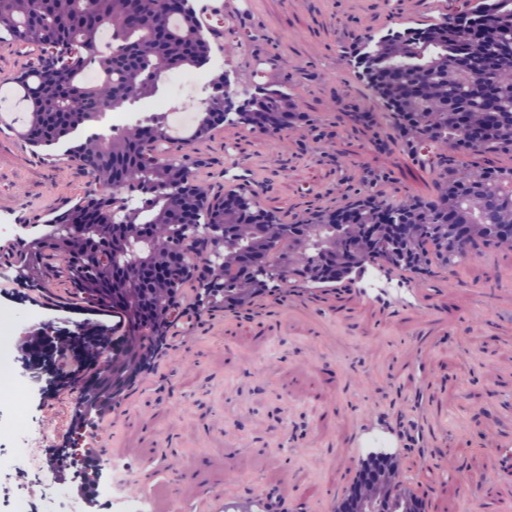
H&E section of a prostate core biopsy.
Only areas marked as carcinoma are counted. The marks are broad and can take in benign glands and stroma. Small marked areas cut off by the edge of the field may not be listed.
Adenocarcinoma of the prostate, Gleason pattern 4 in about 45% of the tissue.
Cribriform glands are present.